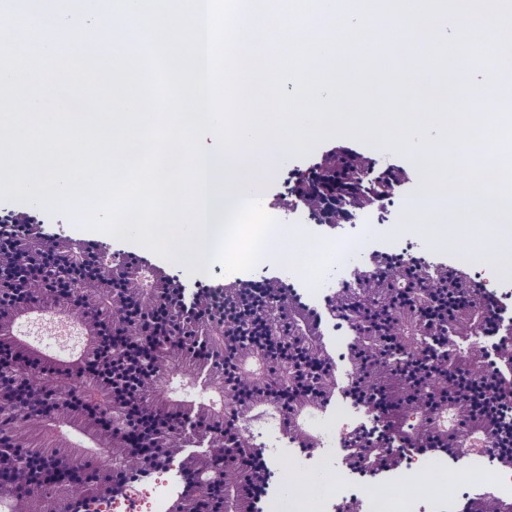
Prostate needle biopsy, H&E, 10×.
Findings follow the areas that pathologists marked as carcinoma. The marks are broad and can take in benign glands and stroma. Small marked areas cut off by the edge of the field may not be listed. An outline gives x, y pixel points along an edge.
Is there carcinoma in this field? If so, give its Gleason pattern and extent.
Yes: adenocarcinoma, Gleason pattern 4.
Pattern 4 in about 60% of the tissue.
Cribriform glands are present.
Pattern 4:
(1, 230) (0, 511) (66, 511) (150, 472) (179, 482) (168, 511) (266, 511) (269, 452) (313, 453) (331, 378) (302, 299) (236, 284) (180, 313) (179, 290) (136, 259)